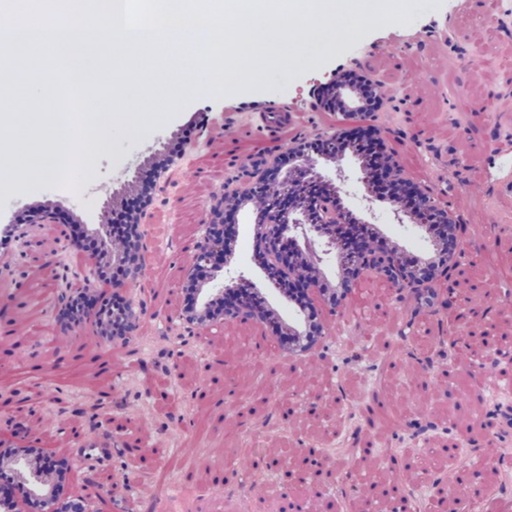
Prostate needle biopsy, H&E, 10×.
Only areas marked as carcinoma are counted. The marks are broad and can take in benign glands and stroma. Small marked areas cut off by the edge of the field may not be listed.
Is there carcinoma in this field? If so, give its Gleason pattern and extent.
Benign prostatic tissue; no carcinoma.